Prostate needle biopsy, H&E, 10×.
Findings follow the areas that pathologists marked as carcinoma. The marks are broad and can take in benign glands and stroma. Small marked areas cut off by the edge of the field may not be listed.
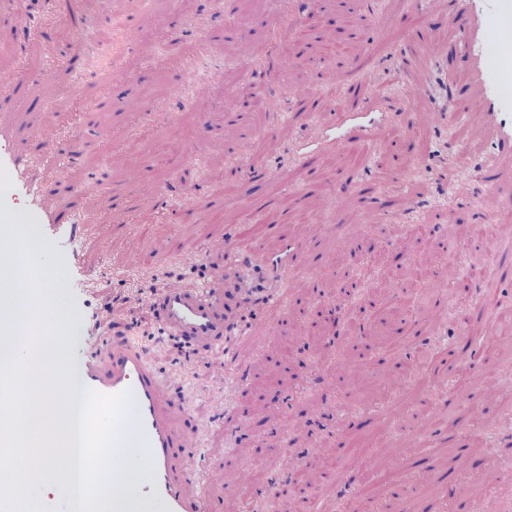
Benign prostatic tissue; no carcinoma.